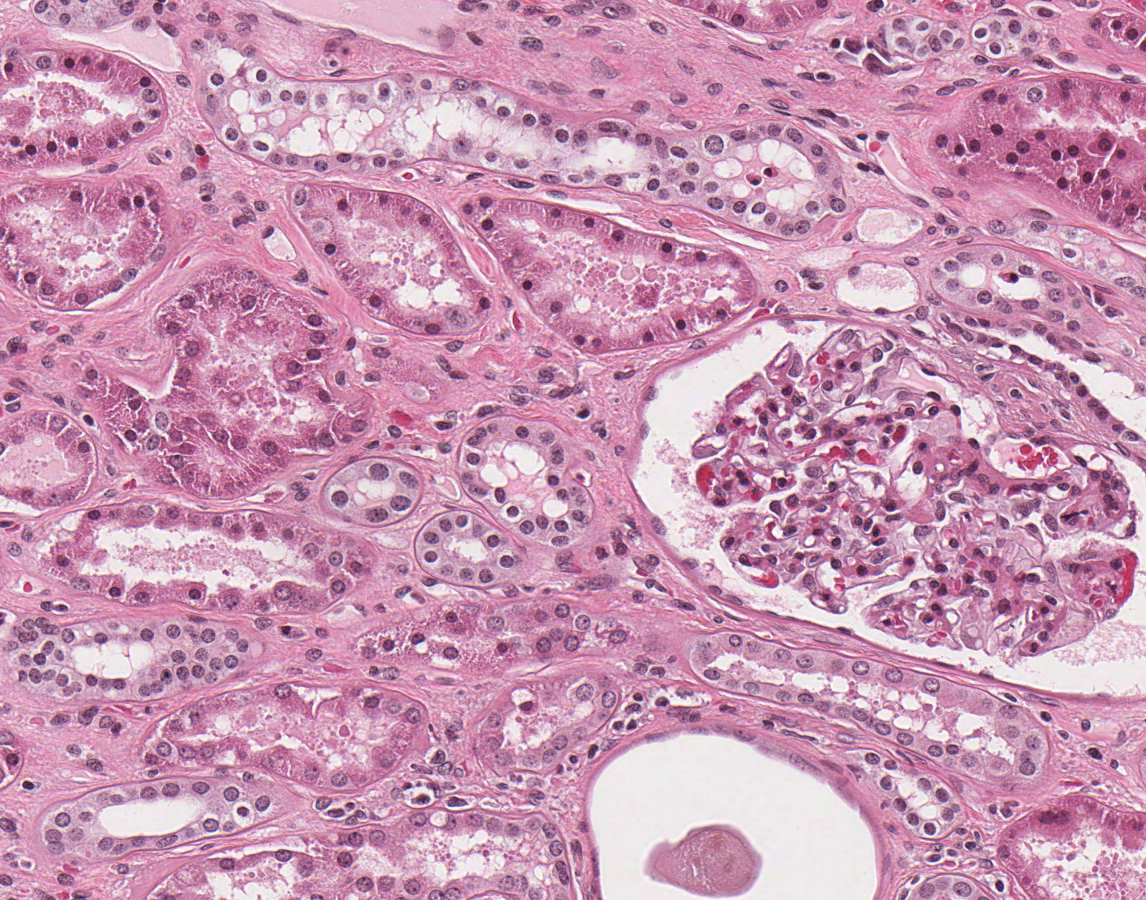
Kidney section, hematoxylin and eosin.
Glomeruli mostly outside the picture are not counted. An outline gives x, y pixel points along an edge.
Non-sclerosed glomerulus: 612,442 640,545 713,621 1016,710 1145,710 1145,433 917,324 762,300 673,356 (cut by the edge)
One non-sclerosed glomerulus.